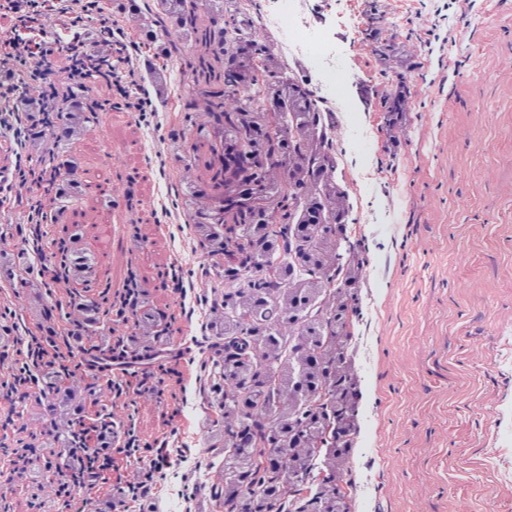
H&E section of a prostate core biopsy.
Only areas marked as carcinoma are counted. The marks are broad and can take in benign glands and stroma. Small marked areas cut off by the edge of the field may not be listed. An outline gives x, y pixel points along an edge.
Prostatic adenocarcinoma, Gleason pattern 5 in about 60% of the tissue.
Pattern 5:
0,0 0,511 317,511 343,322 325,161 201,36 210,10